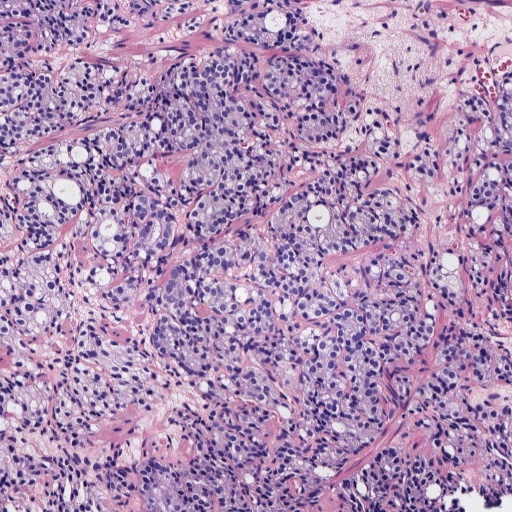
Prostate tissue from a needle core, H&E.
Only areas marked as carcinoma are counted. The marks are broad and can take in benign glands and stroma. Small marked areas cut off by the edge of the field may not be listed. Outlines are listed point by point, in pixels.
Adenocarcinoma, Gleason pattern 4 in nearly all of the tissue.
No cribriform glands.
Pattern 4:
0,0 0,511 437,511 511,471 511,0